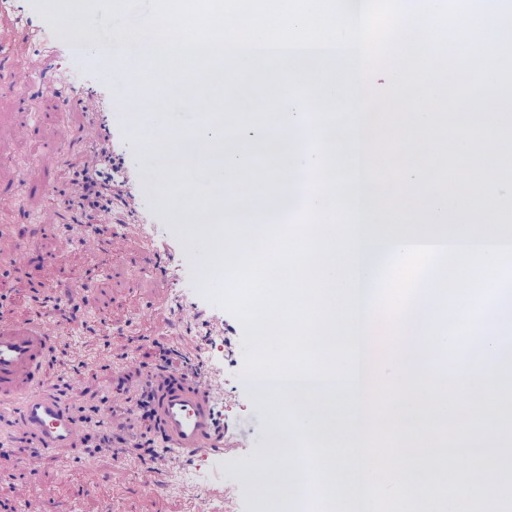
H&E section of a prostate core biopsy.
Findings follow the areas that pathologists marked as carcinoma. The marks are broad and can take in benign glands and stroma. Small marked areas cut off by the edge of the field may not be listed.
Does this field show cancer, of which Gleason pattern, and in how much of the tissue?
Benign prostatic tissue; no carcinoma.